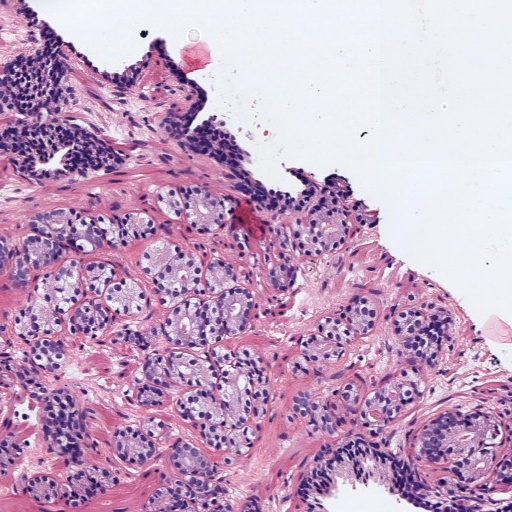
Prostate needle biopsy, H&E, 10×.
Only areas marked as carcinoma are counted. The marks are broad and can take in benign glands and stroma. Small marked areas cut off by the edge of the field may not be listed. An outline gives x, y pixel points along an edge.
Adenocarcinoma of the prostate, Gleason pattern 4 in about 40% of the tissue.
No cribriform glands.
Pattern 4:
0,503 25,494 51,511 99,507 157,471 172,426 229,459 266,449 281,392 383,330 374,295 345,294 296,348 272,352 245,266 219,248 167,235 152,210 26,212 17,240 0,235 0,288 25,297 0,324